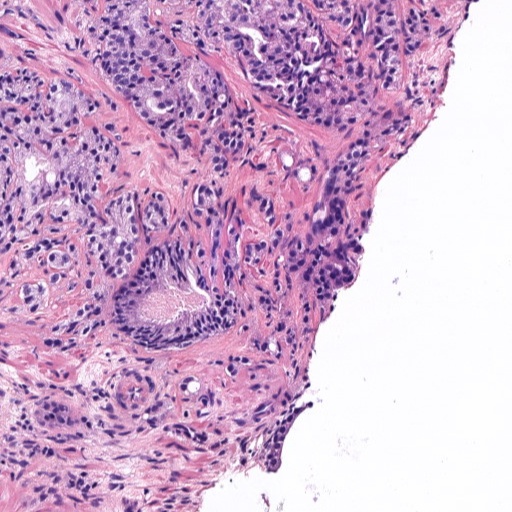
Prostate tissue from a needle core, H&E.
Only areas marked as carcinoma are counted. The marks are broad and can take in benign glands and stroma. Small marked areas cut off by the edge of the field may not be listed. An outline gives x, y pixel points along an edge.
Diagnosis: adenocarcinoma
Gleason pattern 4: about 40% of the tissue
Gleason pattern 5: under 5% of the tissue
No cribriform glands.
Pattern 4:
18,64 0,71 0,297 44,317 45,349 72,353 96,339 108,290 132,271 143,239 170,229 170,201 130,166 114,134 93,130 103,120 85,70 48,78
69,0 98,88 192,161 202,141 223,184 258,136 231,78 205,69 207,53 223,52 273,113 340,141 403,86 434,21 423,0
Pattern 5:
194,208 191,212 198,216 202,216 205,218 205,225 207,231 210,232 209,233 210,234 210,246 209,247 210,252 208,255 210,261 208,268 208,280 210,286 213,287 215,285 220,260 221,261 223,287 226,290 228,290 233,282 232,281 235,278 234,277 235,271 233,266 236,261 236,250 237,249 236,248 238,246 239,242 238,241 240,239 240,232 236,227 229,228 226,246 227,247 223,250 222,254 223,258 221,259 218,253 220,246 219,244 221,243 222,240 222,232 223,231 223,222 222,221 223,218 220,212 212,208 207,209